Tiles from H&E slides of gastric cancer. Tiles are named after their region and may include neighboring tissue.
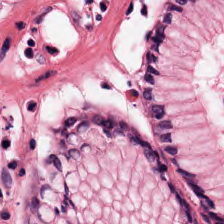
Region of normal mucosa.